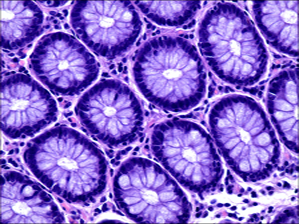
H&E section of a colorectal biopsy at high power.
This is normal mucosa.